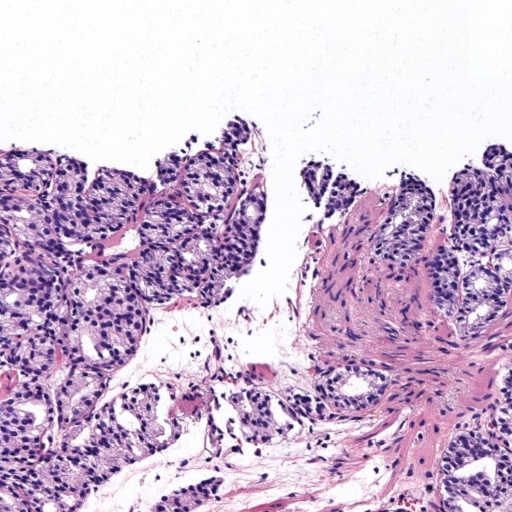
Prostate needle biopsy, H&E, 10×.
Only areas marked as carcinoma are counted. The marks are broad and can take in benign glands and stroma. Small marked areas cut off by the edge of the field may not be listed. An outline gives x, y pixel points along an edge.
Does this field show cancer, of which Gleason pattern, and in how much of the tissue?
Yes: adenocarcinoma, Gleason pattern 4.
Pattern 4 in about 55% of the tissue.
Cribriform pattern: absent.
Pattern 4:
(267, 145) (202, 137) (137, 174) (0, 154) (0, 511) (76, 511) (173, 441) (152, 385) (90, 418) (155, 325) (231, 306) (262, 259)
(501, 145) (480, 154) (491, 173) (459, 170) (447, 188) (432, 186) (414, 170) (402, 173) (368, 245) (370, 260) (387, 269) (424, 263) (435, 313) (452, 323) (460, 346) (476, 344) (495, 329) (510, 300) (511, 151)
(511, 358) (490, 372) (487, 407) (456, 422) (434, 454) (426, 482) (431, 511) (511, 511)